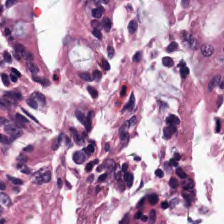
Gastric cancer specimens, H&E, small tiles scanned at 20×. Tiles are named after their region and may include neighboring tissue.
Region of tumor epithelium.
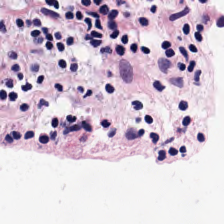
Region of lymphocyte aggregate.
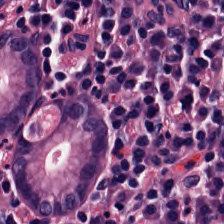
Region of normal mucosa.
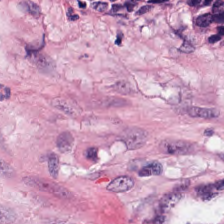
Region of stroma.
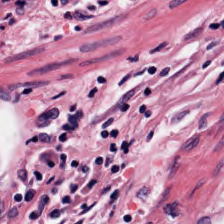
Region of stroma.
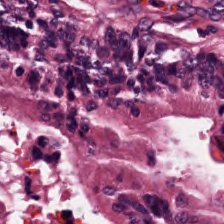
Region of tumor epithelium.
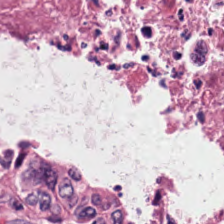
Region of debris.
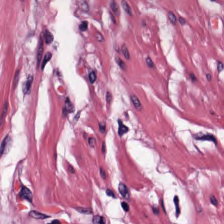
Region of muscle.